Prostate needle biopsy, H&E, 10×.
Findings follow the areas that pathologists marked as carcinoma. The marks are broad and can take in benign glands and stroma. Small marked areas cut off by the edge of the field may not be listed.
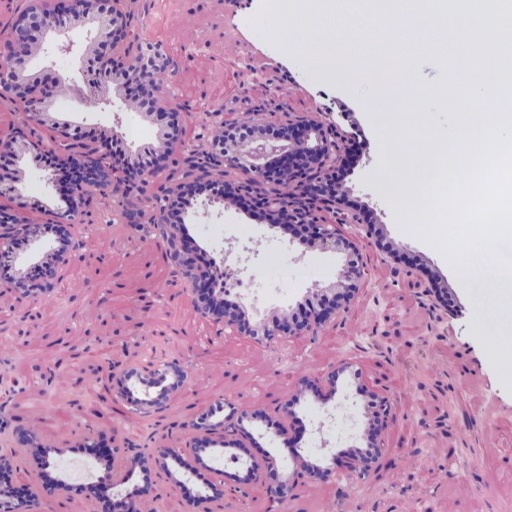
No carcinoma. Benign prostate.